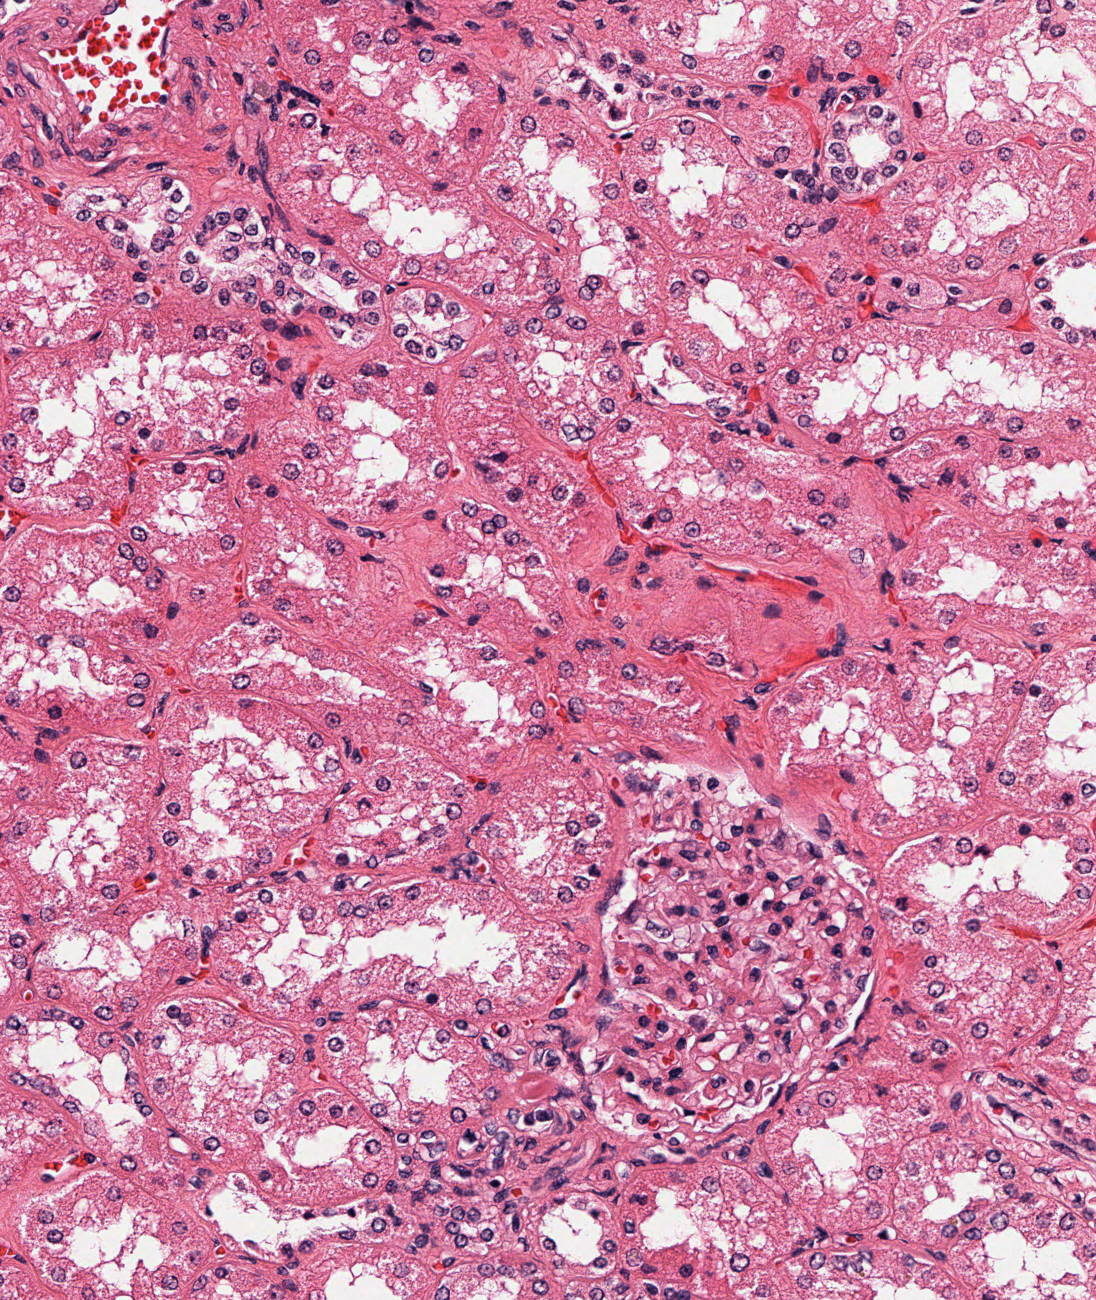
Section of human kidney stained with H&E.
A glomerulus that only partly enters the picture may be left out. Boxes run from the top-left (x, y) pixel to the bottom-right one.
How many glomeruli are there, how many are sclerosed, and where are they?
One normal glomerulus.
Normal:
- (546, 748) to (886, 1156)